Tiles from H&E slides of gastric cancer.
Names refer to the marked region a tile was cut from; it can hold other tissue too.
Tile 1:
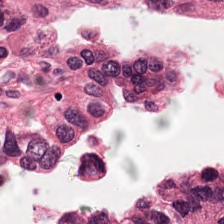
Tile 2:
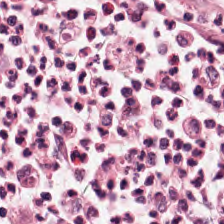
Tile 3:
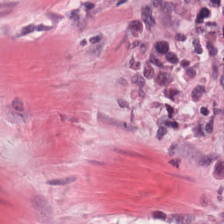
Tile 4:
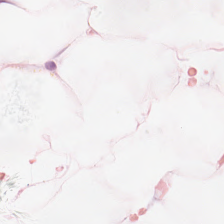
Tile 1: tumor epithelium.
Tile 2: lymphocyte aggregate.
Tile 3: muscle.
Tile 4: adipose tissue.